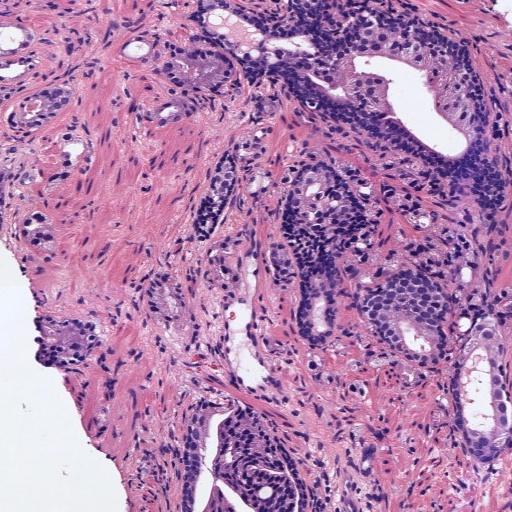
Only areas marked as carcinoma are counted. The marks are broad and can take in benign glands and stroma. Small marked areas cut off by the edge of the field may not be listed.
Prostate needle biopsy, H&E, 10×.
Prostatic adenocarcinoma, Gleason pattern 4 in under 5% of the tissue.